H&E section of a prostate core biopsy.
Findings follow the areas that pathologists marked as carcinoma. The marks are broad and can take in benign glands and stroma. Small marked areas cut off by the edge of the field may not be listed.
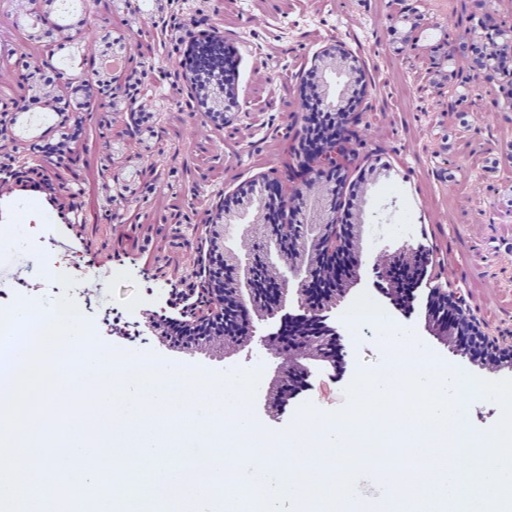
Diagnosis: adenocarcinoma of the prostate
Gleason pattern 4: about 10% of the tissue